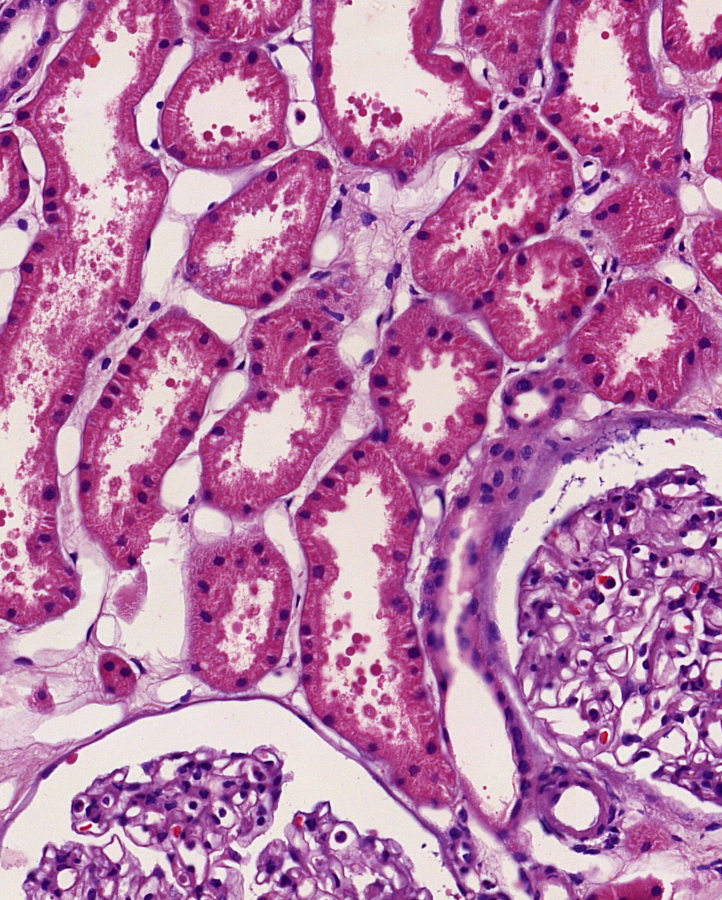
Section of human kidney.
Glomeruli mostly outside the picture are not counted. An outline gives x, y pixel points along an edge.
Non-sclerosed glomerulus: 0,786 0,899 468,899 453,844 345,718 182,686 22,735 (cut by the edge)
Non-sclerosed glomerulus: 719,429 506,471 431,620 468,780 609,871 721,857 (cut by the edge)
2 glomeruli, none sclerotic.